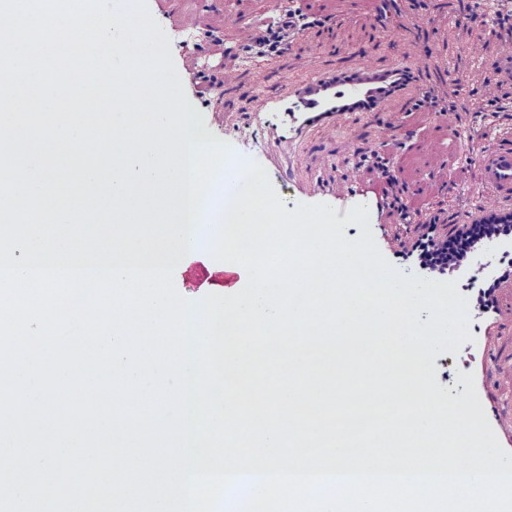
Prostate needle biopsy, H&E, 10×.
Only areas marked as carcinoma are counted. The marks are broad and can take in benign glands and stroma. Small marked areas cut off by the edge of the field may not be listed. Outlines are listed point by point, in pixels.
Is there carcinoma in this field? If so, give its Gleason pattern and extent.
Benign prostatic tissue; no carcinoma.